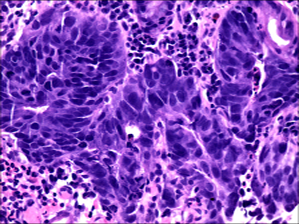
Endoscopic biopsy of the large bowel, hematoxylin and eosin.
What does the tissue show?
Colorectal adenocarcinoma.